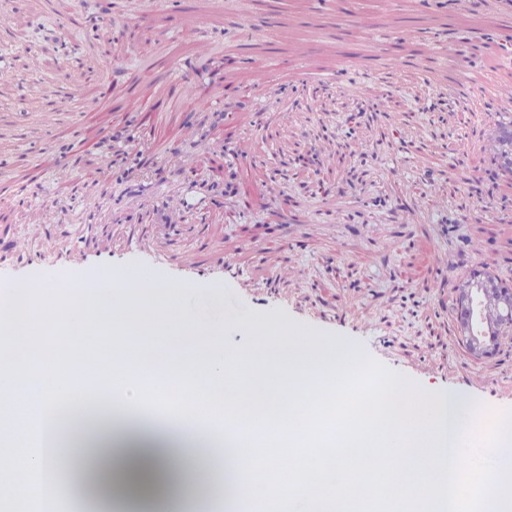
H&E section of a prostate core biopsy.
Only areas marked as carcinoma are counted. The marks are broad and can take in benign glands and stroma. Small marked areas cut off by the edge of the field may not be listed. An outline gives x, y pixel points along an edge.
Prostatic adenocarcinoma, Gleason pattern 4 in under 5% of the tissue.
Pattern 4:
511,253 480,254 459,265 466,300 447,337 464,360 485,374 511,371